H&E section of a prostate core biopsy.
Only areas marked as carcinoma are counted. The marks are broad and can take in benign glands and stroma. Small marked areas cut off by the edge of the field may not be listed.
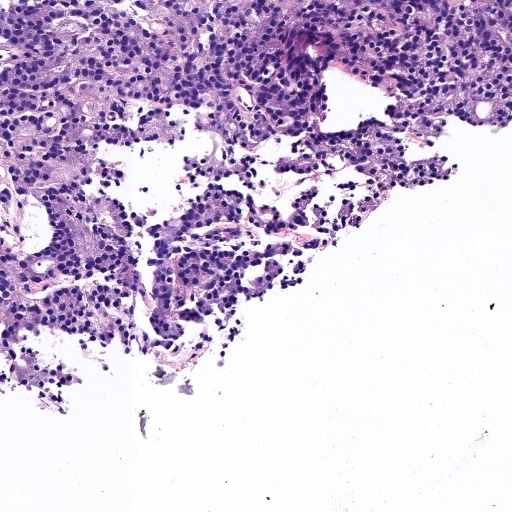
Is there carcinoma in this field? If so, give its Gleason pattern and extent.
Yes: adenocarcinoma of the prostate, Gleason pattern 4.
Pattern 4 in about 40% of the tissue.
There is a cribriform component.